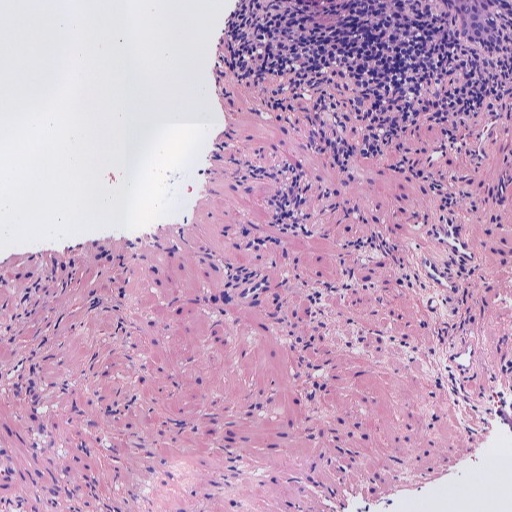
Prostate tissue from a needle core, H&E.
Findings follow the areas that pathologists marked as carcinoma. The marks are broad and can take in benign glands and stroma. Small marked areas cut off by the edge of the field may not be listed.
Benign prostatic tissue; no carcinoma.